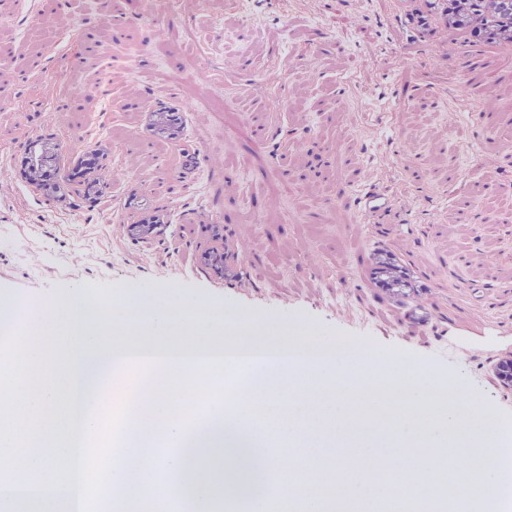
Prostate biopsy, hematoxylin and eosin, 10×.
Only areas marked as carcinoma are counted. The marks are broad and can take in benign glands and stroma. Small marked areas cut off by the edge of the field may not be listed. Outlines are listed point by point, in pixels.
Diagnosis: adenocarcinoma of the prostate
Gleason pattern 4: about 20% of the tissue
Cribriform pattern: absent.
Pattern 4:
(26, 136) (21, 174) (26, 188) (39, 195) (43, 201) (76, 216) (96, 214) (117, 224) (123, 234) (134, 238) (135, 242) (159, 246) (180, 261) (204, 267) (213, 274) (230, 278) (237, 285) (247, 286) (257, 293) (272, 294) (283, 301) (293, 300) (294, 291) (291, 288) (245, 280) (243, 237) (230, 214) (209, 203) (190, 202) (203, 167) (203, 146) (192, 138) (186, 125) (186, 112) (165, 94) (140, 91) (135, 131) (156, 144) (158, 142) (160, 146) (176, 151) (180, 165) (173, 180) (161, 193) (157, 206) (137, 220) (121, 213) (116, 197) (118, 174) (97, 142) (81, 146) (69, 158) (51, 134)
(357, 238) (348, 248) (346, 258) (367, 304) (355, 312) (345, 312) (345, 317) (454, 339) (454, 326) (445, 319) (437, 288) (409, 248) (380, 235)
(401, 3) (399, 32) (407, 40) (405, 43) (420, 54) (442, 54) (461, 47) (511, 49) (511, 0) (409, 0)